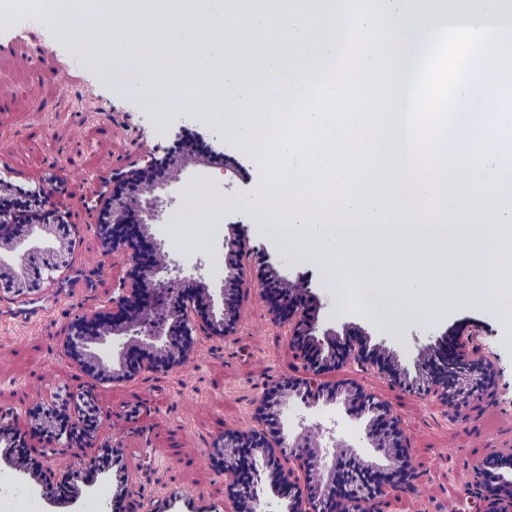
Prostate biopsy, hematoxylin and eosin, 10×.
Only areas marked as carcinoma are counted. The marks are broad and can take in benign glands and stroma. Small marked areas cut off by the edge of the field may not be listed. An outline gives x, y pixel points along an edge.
No carcinoma. Benign prostate.